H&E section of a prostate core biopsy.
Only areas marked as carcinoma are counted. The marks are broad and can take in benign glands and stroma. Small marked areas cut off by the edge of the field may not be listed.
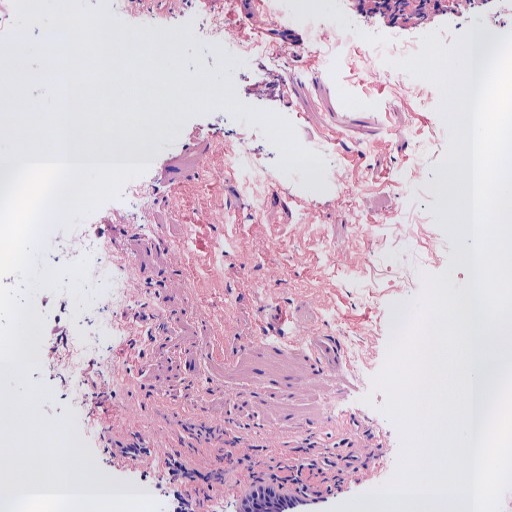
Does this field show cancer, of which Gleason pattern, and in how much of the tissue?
No carcinoma. Benign prostate.